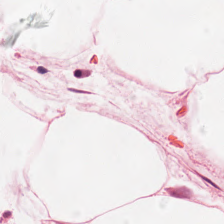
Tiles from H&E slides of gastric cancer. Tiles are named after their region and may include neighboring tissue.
Region of adipose tissue.
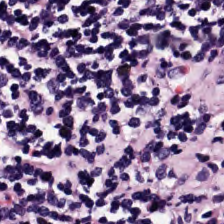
Region of lymphocyte aggregate.
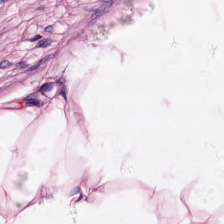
Region of adipose tissue.
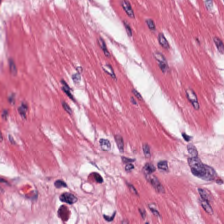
Region of muscle.
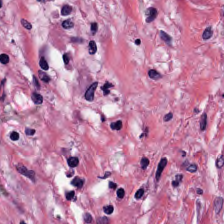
Region of stroma.
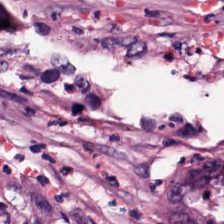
Region of stroma.
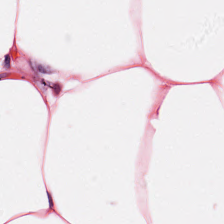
Region of adipose tissue.
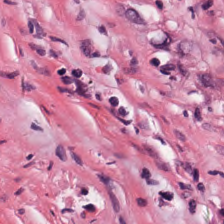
Region of stroma.